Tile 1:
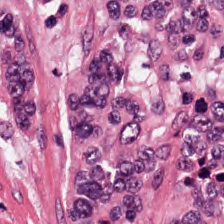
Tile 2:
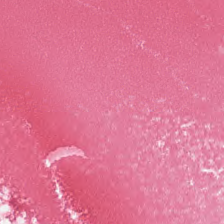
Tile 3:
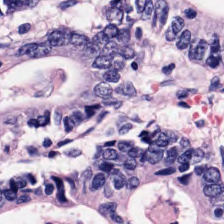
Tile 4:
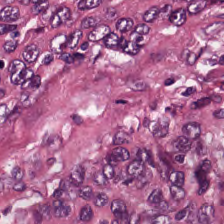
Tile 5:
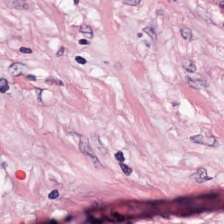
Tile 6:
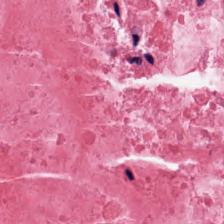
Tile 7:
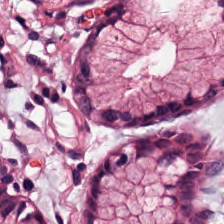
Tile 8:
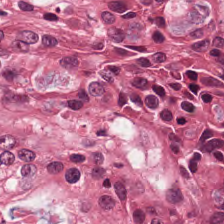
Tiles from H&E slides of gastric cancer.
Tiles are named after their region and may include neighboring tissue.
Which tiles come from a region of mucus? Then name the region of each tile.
None of them.
Tile 1: tumor epithelium.
Tile 2: debris.
Tile 3: tumor epithelium.
Tile 4: tumor epithelium.
Tile 5: stroma.
Tile 6: debris.
Tile 7: normal mucosa.
Tile 8: tumor epithelium.